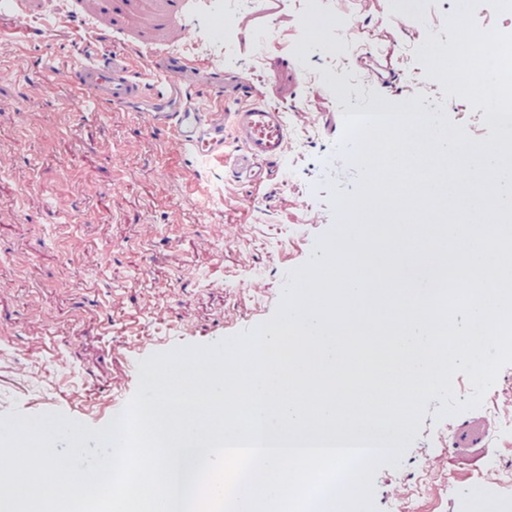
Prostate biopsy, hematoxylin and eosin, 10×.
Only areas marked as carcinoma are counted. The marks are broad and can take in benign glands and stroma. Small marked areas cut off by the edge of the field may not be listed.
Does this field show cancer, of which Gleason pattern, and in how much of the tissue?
Benign prostatic tissue; no carcinoma.